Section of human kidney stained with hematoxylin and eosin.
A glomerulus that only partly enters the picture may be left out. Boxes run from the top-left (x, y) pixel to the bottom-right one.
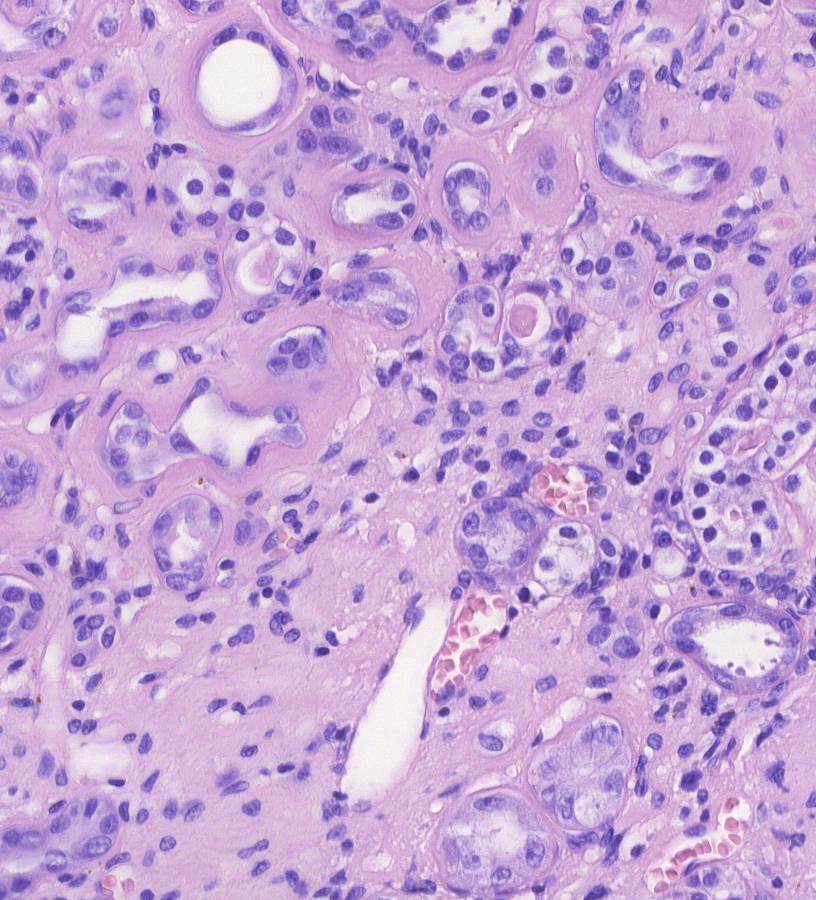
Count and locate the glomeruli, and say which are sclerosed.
This field holds no glomerulus.